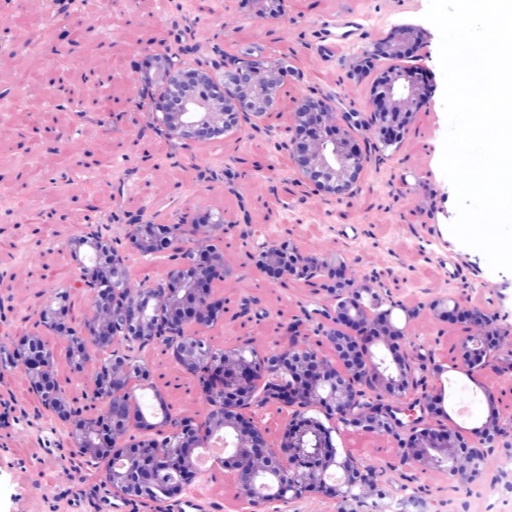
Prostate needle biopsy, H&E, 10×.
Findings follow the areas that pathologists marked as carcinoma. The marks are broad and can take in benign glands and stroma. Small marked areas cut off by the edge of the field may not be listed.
Adenocarcinoma of the prostate, Gleason pattern 4 in about 75% of the tissue.
No cribriform glands.